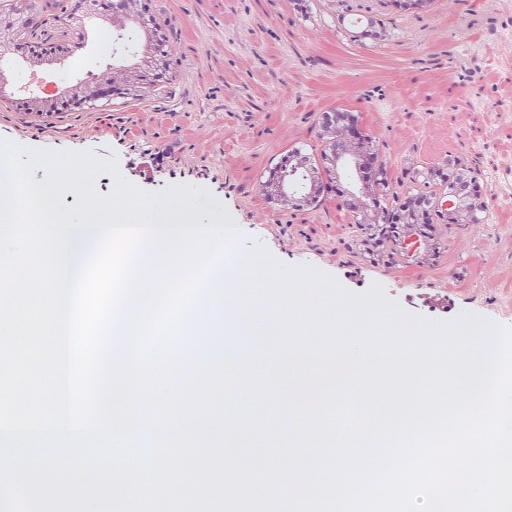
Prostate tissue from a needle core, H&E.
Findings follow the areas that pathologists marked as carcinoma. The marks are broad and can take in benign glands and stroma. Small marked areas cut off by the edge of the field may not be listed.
Adenocarcinoma of the prostate, Gleason pattern 4 in about 35% and pattern 3 in under 5% of the tissue.
Cribriform pattern: absent.